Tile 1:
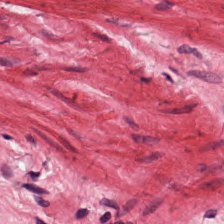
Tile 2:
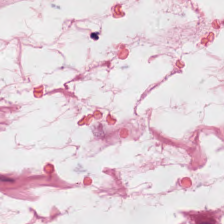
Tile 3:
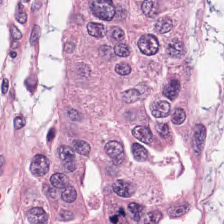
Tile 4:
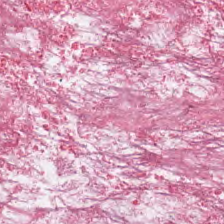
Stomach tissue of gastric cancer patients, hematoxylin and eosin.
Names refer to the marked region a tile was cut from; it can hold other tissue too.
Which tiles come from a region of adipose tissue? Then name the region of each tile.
None of them.
Tile 1: muscle.
Tile 2: mucus.
Tile 3: tumor epithelium.
Tile 4: debris.